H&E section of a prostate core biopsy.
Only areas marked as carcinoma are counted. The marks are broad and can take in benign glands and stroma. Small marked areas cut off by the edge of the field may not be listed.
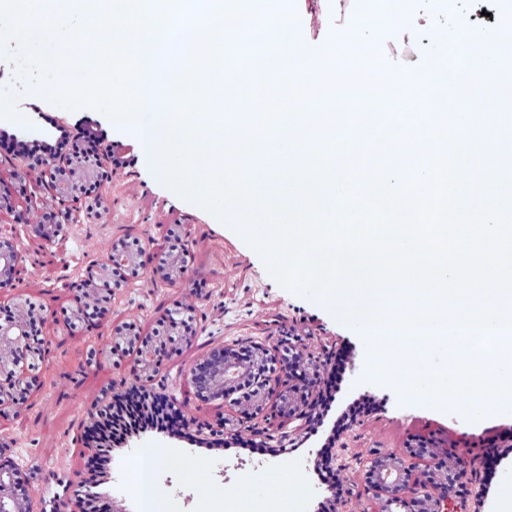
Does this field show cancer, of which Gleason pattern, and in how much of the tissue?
Yes: prostatic adenocarcinoma, Gleason patterns 4 and 3.
Pattern 4 in about 40% and pattern 3 in under 5% of the tissue.
Cribriform pattern: absent.